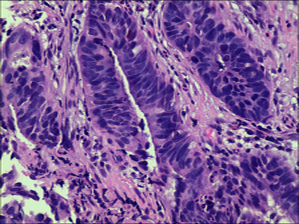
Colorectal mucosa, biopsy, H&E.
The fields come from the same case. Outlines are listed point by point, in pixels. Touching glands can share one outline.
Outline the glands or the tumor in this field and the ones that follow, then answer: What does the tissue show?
Tumor epithelium in the picture above:
14,28 0,48 0,126 14,130 11,105 21,133 50,148 58,142 56,112 45,102 38,84 43,80 39,45 28,31
18,202 11,201 5,204 1,208 0,223 21,223 22,222 22,218 19,210 20,204
90,0 90,33 77,48 89,115 121,146 138,126 143,128 113,64 112,49 149,124 158,167 175,181 173,223 235,223 246,206 266,212 268,195 298,223 298,188 292,185 288,168 279,168 276,158 268,162 264,156 251,157 236,167 207,165 198,152 187,147 191,139 182,128 179,111 170,104 173,88 158,78 146,51 136,44 136,24 125,12 105,4 111,0
170,0 166,35 191,53 199,74 230,111 264,122 270,116 263,67 244,51 240,39 207,17 208,0
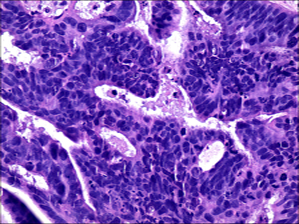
Tumor epithelium in the picture above:
0,0 0,35 39,53 35,63 0,58 0,97 81,143 68,154 42,127 20,136 15,110 0,102 0,182 27,193 51,223 247,223 272,196 272,223 298,223 298,12 269,0 194,0 221,29 191,25 171,70 200,117 245,118 238,136 258,163 251,172 228,132 95,94 102,84 142,98 157,92 160,47 125,27 134,0 107,0 81,23
0,187 0,202 4,210 10,214 12,223 40,223 17,197
176,0 151,0 152,16 148,27 149,35 156,42 178,30 181,9
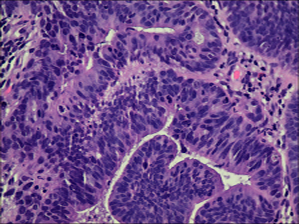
Tumor epithelium in the picture above:
0,0 5,16 21,4 39,15 44,37 12,86 19,104 0,126 0,151 21,146 47,158 55,174 49,186 26,176 0,178 0,193 20,206 15,223 69,223 97,202 123,152 168,115 167,130 183,151 246,174 250,183 225,189 216,172 193,160 169,168 175,148 162,135 123,168 109,197 112,215 120,223 188,223 193,206 207,199 194,223 275,223 280,155 263,139 275,126 247,94 188,83 161,69 142,71 129,86 117,80 126,61 140,55 193,69 213,63 220,41 205,10 191,0
217,0 231,13 230,26 240,41 263,55 290,63 298,72 298,0
298,91 292,96 286,111 287,118 285,122 285,134 292,139 289,144 289,163 296,212 298,212
Colorectal adenocarcinoma.